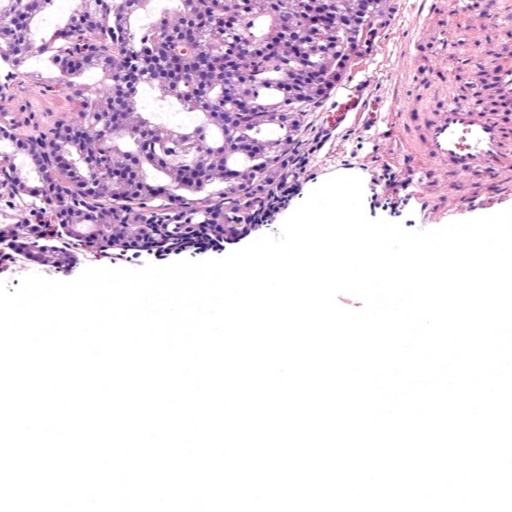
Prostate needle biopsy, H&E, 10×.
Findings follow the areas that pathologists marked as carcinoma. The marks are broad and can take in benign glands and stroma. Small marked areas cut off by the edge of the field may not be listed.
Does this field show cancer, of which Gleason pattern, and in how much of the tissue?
Yes: prostatic adenocarcinoma, Gleason pattern 4.
Pattern 4 in about 50% of the tissue.
There is a cribriform component.